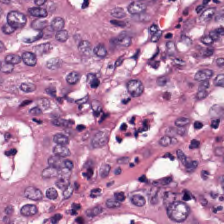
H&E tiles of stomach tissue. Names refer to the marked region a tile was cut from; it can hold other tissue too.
Tissue type: tumor epithelium.
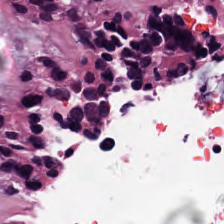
Tissue type: tumor epithelium.
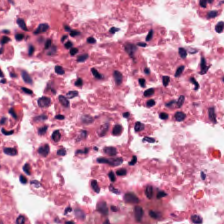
Tissue type: debris.
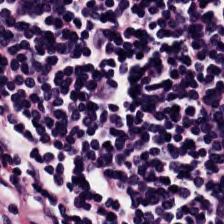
Tissue type: lymphocyte aggregate.